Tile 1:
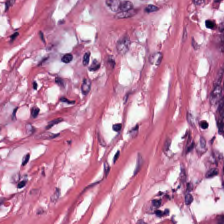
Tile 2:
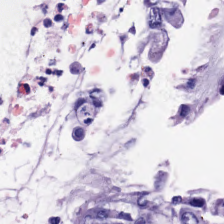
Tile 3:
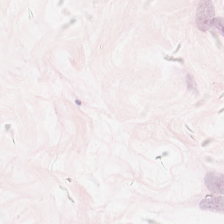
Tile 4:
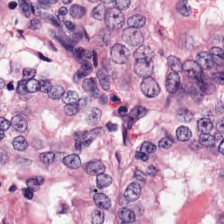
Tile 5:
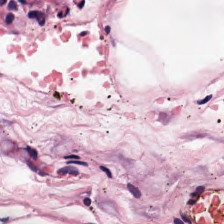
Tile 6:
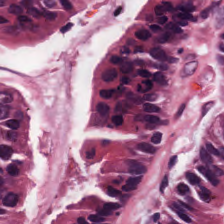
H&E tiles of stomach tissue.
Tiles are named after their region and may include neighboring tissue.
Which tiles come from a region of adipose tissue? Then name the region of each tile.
None of them.
Tile 1: stroma.
Tile 2: mucin.
Tile 3: mucin.
Tile 4: tumor epithelium.
Tile 5: stroma.
Tile 6: tumor epithelium.